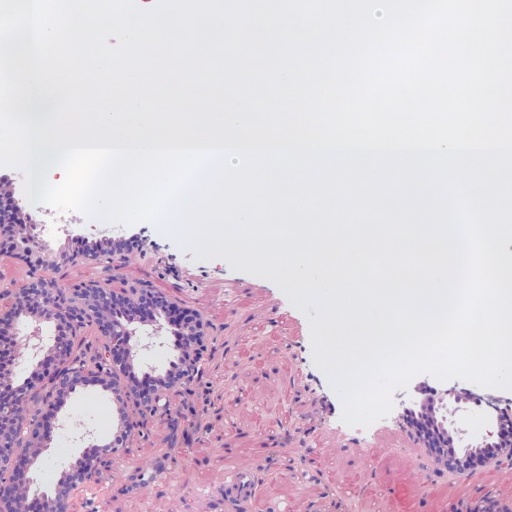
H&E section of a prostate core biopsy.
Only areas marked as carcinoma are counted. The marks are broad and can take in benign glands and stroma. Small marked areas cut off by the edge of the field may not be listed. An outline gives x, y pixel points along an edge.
No carcinoma. Benign prostate.